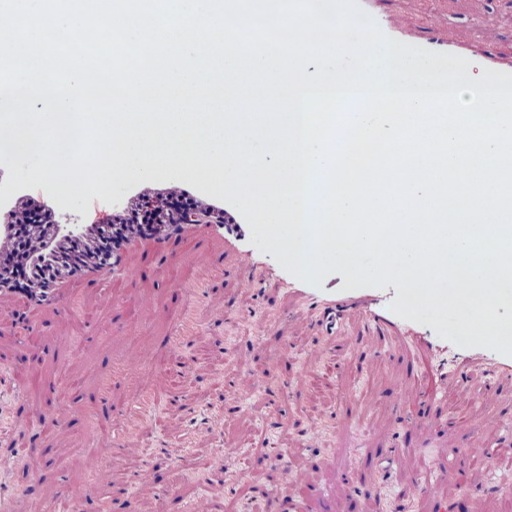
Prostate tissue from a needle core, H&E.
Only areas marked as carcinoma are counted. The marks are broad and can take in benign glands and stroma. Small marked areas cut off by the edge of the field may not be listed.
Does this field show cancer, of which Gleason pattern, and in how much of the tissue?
Benign prostatic tissue; no carcinoma.